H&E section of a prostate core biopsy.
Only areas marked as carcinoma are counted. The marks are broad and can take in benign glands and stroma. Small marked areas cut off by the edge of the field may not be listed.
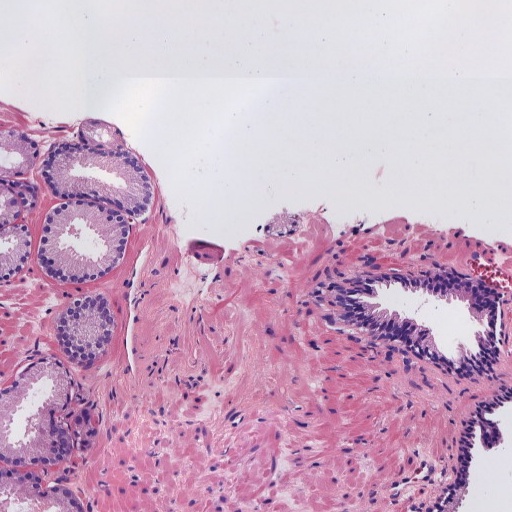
Prostatic adenocarcinoma, Gleason pattern 3 in about 25% of the tissue.